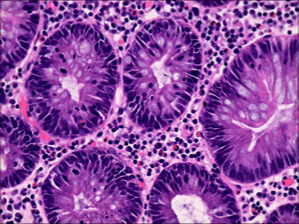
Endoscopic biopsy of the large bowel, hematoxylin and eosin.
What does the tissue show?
Low-grade intraepithelial neoplasia.